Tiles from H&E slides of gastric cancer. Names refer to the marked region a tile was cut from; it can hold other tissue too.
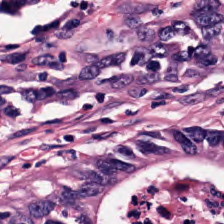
Tissue type: tumor epithelium.
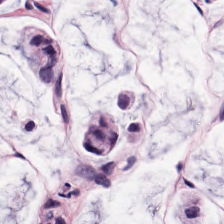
Tissue type: mucin.
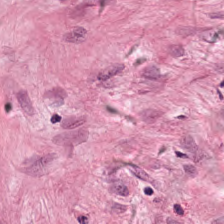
Tissue type: stroma.
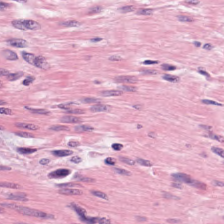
Tissue type: smooth muscle.
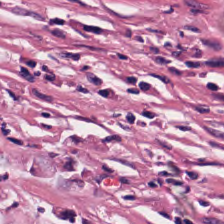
Tissue type: stroma.
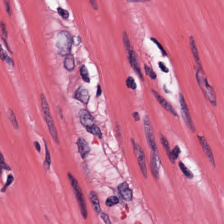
Tissue type: smooth muscle.